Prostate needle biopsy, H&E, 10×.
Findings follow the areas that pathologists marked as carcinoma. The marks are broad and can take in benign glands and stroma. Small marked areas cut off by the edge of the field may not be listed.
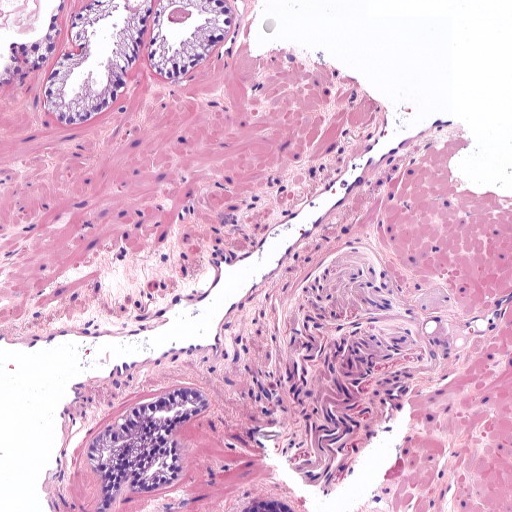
Diagnosis: adenocarcinoma of the prostate
Gleason pattern 3: about 10% of the tissue